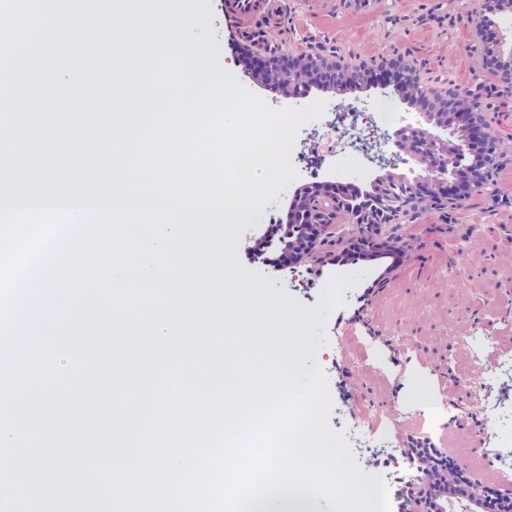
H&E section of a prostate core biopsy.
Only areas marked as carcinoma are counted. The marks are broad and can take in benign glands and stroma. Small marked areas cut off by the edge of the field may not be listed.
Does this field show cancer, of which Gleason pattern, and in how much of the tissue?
Benign prostatic tissue; no carcinoma.